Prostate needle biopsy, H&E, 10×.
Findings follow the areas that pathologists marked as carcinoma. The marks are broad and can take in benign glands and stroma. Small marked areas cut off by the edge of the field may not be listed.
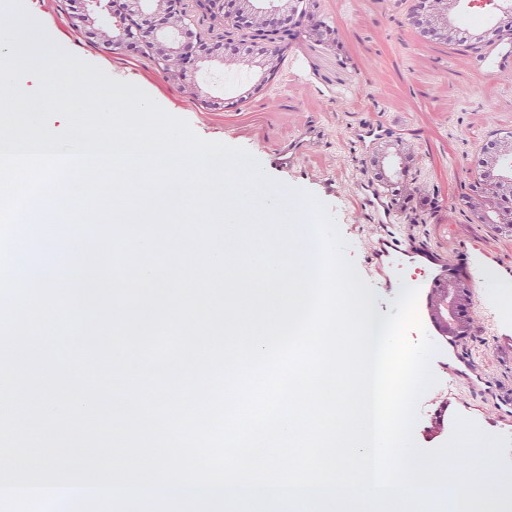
Prostatic adenocarcinoma, Gleason pattern 4 in about 40% of the tissue.